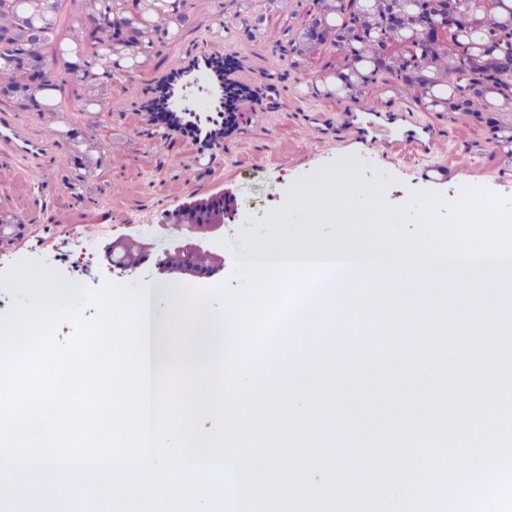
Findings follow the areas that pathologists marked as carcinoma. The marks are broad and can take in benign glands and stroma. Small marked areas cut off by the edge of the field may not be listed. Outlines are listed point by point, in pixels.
Prostate tissue from a needle core, H&E.
Diagnosis: prostatic adenocarcinoma
Gleason pattern 4: about 60% of the tissue
No cribriform glands.
Pattern 4:
(0, 0) (0, 110) (34, 124) (56, 152) (27, 202) (0, 169) (0, 254) (65, 204) (79, 213) (111, 205) (114, 160) (140, 187) (166, 180) (187, 191) (234, 167) (234, 153) (175, 161) (176, 141) (146, 137) (132, 110) (186, 41) (231, 49) (248, 77) (296, 103) (382, 101) (422, 115) (443, 145) (421, 180) (511, 174) (511, 0)